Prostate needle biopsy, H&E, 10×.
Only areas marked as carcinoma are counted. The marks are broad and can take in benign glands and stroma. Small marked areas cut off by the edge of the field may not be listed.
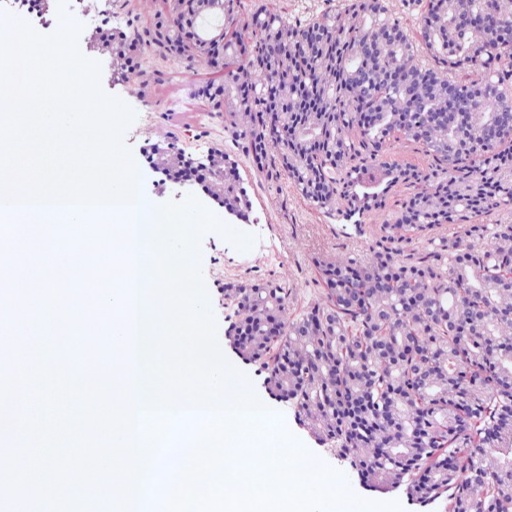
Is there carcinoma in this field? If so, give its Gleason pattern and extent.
Yes: prostatic adenocarcinoma, Gleason pattern 4.
Pattern 4 in about 80% of the tissue.
Cribriform pattern: absent.